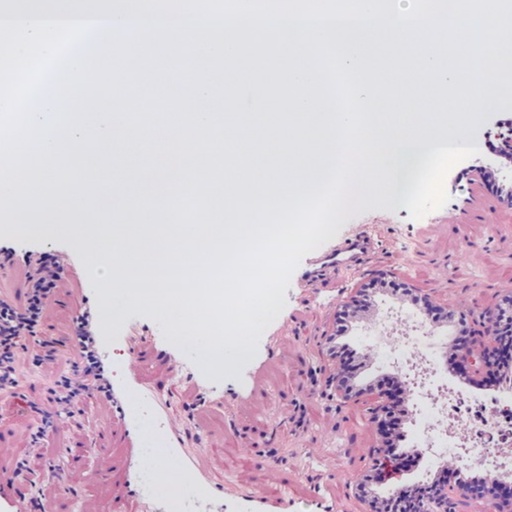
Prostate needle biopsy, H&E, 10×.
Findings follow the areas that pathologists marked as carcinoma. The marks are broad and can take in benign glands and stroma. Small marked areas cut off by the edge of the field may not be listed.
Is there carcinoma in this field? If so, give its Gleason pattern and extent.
Benign prostatic tissue; no carcinoma.